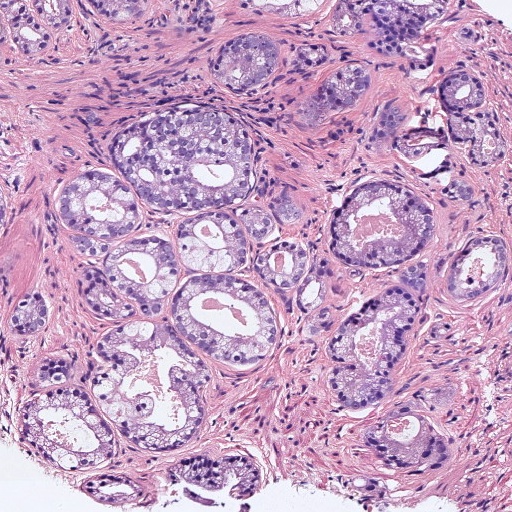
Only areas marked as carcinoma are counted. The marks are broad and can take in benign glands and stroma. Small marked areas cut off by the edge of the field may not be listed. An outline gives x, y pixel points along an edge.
Prostate biopsy, hematoxylin and eosin, 10×.
Adenocarcinoma of the prostate, Gleason pattern 3 in about 45% of the tissue.
Pattern 3:
305,235 267,246 249,269 192,277 111,165 61,171 38,206 0,175 0,286 10,277 6,257 16,235 71,244 62,256 75,271 77,304 100,338 82,377 19,408 15,437 24,455 48,474 81,479 122,462 130,447 173,452 205,439 225,397 271,378 286,360 290,314 310,263
0,55 15,55 31,66 56,59 65,50 61,34 80,21 145,29 156,20 152,0 0,0
482,70 447,74 438,91 473,183 365,175 319,214 324,259 354,303 322,346 322,415 354,464 388,489 432,485 460,464 474,334 489,308 511,301 511,107